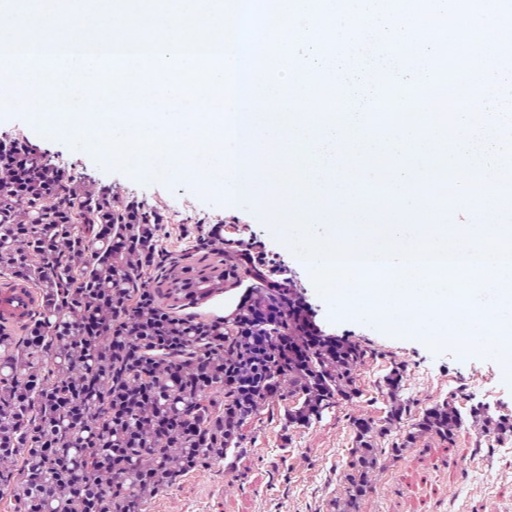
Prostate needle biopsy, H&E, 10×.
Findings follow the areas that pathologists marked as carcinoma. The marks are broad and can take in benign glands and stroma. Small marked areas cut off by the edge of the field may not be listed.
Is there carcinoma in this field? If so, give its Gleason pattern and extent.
Yes: adenocarcinoma of the prostate, Gleason pattern 5.
Pattern 5 in about 70% of the tissue.